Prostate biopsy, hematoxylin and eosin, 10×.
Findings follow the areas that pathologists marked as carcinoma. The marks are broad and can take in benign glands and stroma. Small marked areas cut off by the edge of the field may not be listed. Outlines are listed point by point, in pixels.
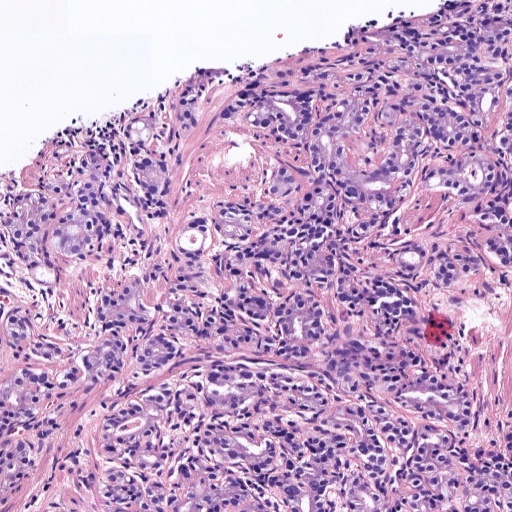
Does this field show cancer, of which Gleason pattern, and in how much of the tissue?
Yes: adenocarcinoma, Gleason pattern 4.
Pattern 4 in about 85% of the tissue.
No cribriform glands.
Pattern 4:
511,0 239,88 221,134 322,177 280,168 249,207 164,225 144,128 0,187 0,511 511,511 511,430 507,500 478,388 397,343 427,251 351,237 341,192 449,193 511,287